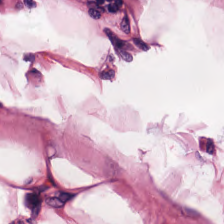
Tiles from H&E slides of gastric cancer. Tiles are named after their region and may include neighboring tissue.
Region of mucin.
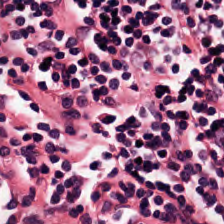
Region of lymphocyte aggregate.
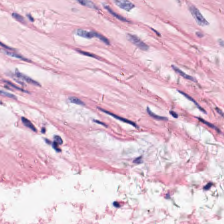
Region of smooth muscle.
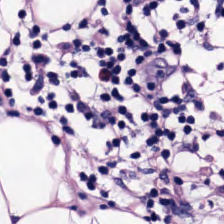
Region of lymphocyte aggregate.